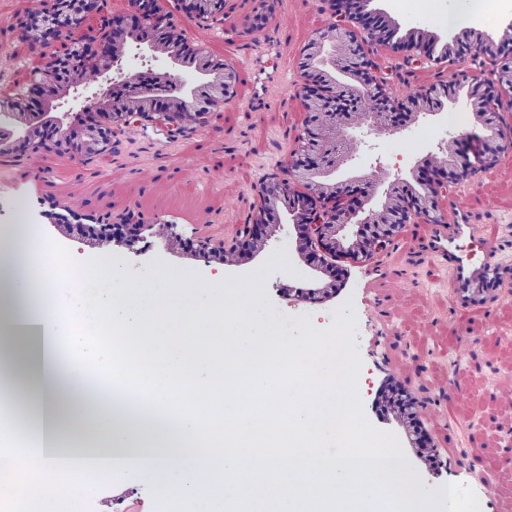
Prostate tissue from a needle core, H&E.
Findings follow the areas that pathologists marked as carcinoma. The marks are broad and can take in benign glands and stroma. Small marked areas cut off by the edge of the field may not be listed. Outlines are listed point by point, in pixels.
No carcinoma. Benign prostate.